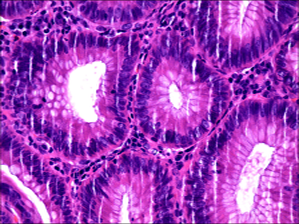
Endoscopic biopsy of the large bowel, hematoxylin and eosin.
Diagnosis: low-grade dysplasia (intraepithelial neoplasia).